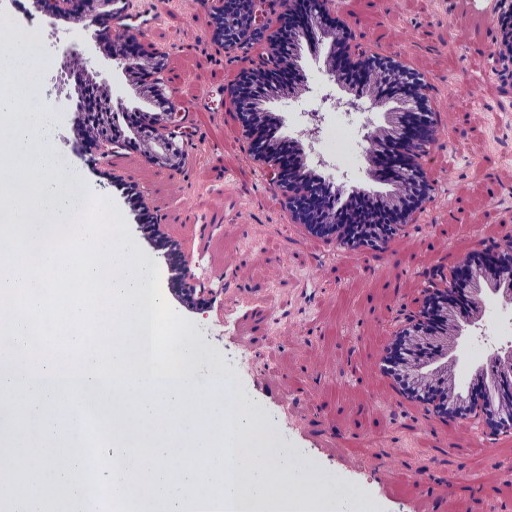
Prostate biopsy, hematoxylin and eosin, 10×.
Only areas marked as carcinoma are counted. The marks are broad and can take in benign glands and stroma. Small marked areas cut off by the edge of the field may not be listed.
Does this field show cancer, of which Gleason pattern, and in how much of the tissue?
No carcinoma. Benign prostate.